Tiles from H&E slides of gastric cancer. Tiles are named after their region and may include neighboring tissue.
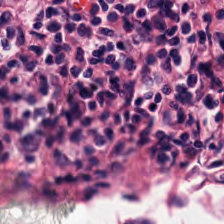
Lymphocyte aggregate.
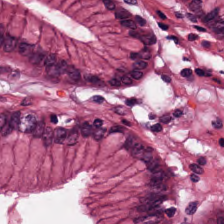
Normal gastric mucosa.
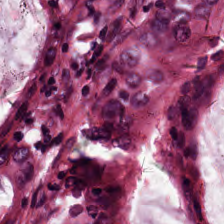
Tumor epithelium.
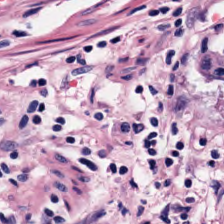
Stroma.
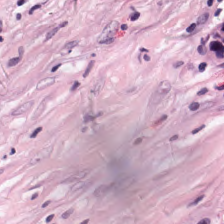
Stroma.
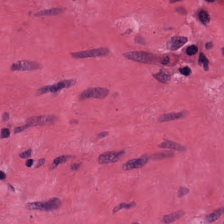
Smooth muscle.
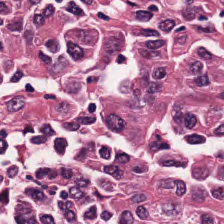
Tumor epithelium.
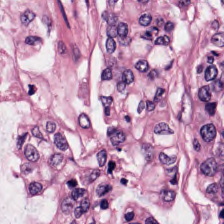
Tumor epithelium.